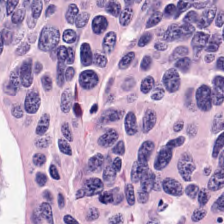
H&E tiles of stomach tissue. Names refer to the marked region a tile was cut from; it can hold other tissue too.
Tumor epithelium.
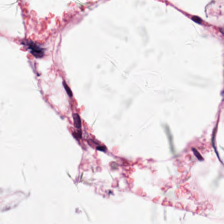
Adipose tissue.
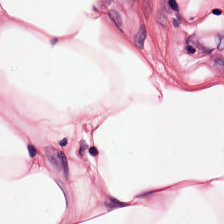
Adipose tissue.
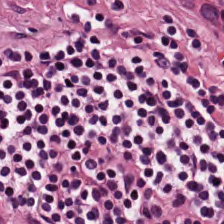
Lymphocyte aggregate.
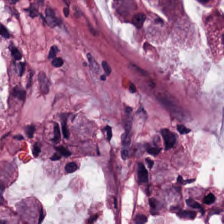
Tumor epithelium.
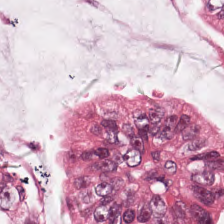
Tumor epithelium.